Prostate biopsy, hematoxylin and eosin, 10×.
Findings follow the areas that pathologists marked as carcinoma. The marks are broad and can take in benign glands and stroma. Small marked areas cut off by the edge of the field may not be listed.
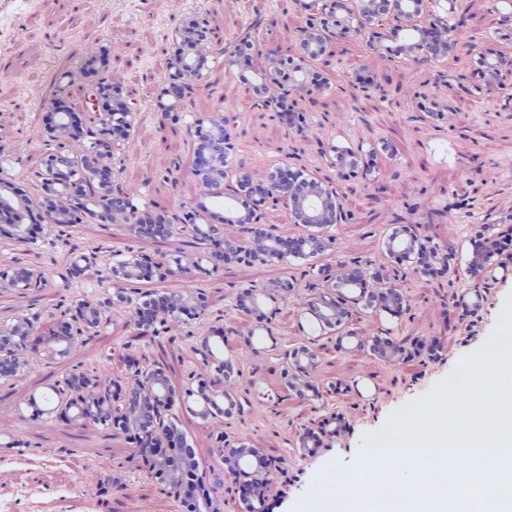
Adenocarcinoma, Gleason pattern 4 in about 40% of the tissue.